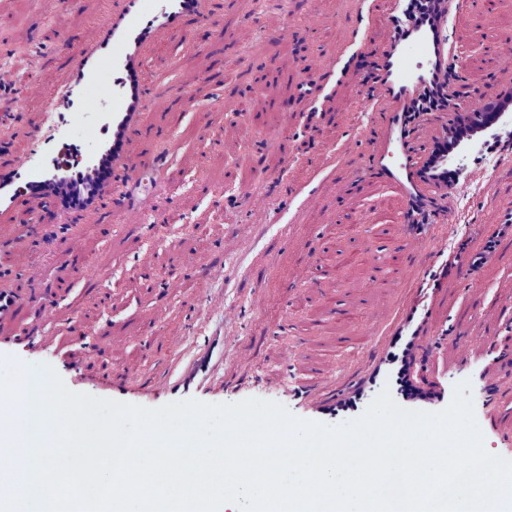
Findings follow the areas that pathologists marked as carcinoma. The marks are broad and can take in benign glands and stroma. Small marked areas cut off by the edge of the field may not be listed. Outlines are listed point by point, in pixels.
H&E section of a prostate core biopsy.
Benign prostatic tissue; no carcinoma.